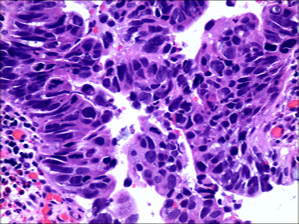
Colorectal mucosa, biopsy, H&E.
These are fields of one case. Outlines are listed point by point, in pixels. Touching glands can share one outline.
Tumor epithelium in the picture above:
0,40 0,89 9,91 49,147 43,162 62,191 94,200 90,223 136,223 138,215 119,221 102,211 116,184 105,173 115,166 115,138 104,124 121,110 104,90 70,83 78,77 128,96 135,108 146,105 147,114 138,116 143,132 128,143 124,185 139,170 165,198 164,223 250,223 223,216 241,201 224,193 216,199 217,185 207,175 243,196 269,191 269,178 285,182 287,169 279,166 275,150 269,153 271,167 245,140 279,93 292,48 297,62 290,93 298,99 298,0 265,6 261,24 253,13 209,20 192,59 178,53 173,34 196,21 208,0 107,0 111,17 101,14 100,20 111,26 132,18 124,39 136,32 143,51 168,52 162,66 146,58 102,64 111,35 103,35 103,47 92,37 81,40 82,18 64,11 64,0 25,0 15,16 16,38 38,40 40,46
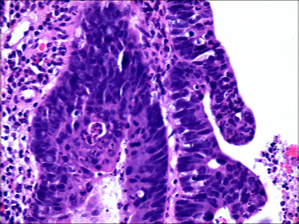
Tumor epithelium in the picture above:
120,4 94,0 83,10 86,43 32,119 27,147 39,175 24,223 71,223 92,174 115,168 121,141 119,223 163,223 167,142 159,101 150,99 148,42 136,42
167,0 166,19 175,51 191,59 214,51 203,60 191,62 174,56 167,64 163,80 166,96 174,101 173,117 180,120 171,133 179,140 177,168 183,197 175,203 175,218 180,223 212,223 214,214 226,207 231,218 242,223 266,202 258,176 219,149 203,109 203,95 206,91 210,93 215,122 223,138 232,144 247,144 255,130 252,111 238,94 228,57 215,37 207,0
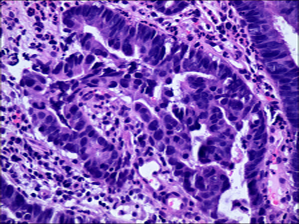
Tumor epithelium in the picture above:
0,176 0,206 8,208 17,217 23,217 28,223 116,223 83,215 77,217 70,210 42,210 37,204 29,204 14,186 7,184
63,12 64,31 75,33 82,51 46,63 37,59 16,89 47,139 85,162 84,176 113,193 155,147 197,200 197,211 212,223 237,223 216,208 229,186 227,175 206,164 233,167 235,130 224,120 222,107 238,129 243,120 249,122 241,141 249,158 244,180 251,223 298,223 298,209 276,216 268,205 262,168 266,115 246,84 244,69 214,61 210,53 172,35 156,36 152,27 121,14 112,0 76,0; excluding 204,124 210,135 202,142 199,147 198,157 199,160 203,163 192,169 184,164 181,159 191,154 192,145 189,133 192,130 199,128 201,124; excluding 84,87 117,86 133,100 136,116 141,121 135,155 127,153 119,157 89,122 84,103 91,95 82,93
154,7 165,14 170,14 183,9 188,5 187,0 156,0
229,0 229,4 242,17 241,26 246,26 249,30 250,48 256,53 256,65 278,85 282,111 290,123 290,135 295,144 290,155 289,172 294,180 293,202 297,203 298,66 283,37 272,25 281,16 298,33 298,0
This is colorectal adenocarcinoma.